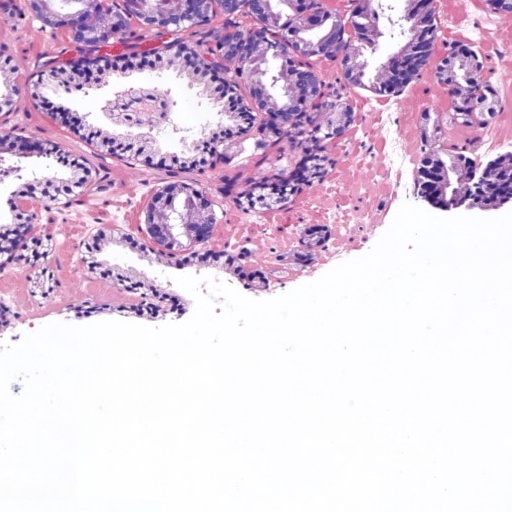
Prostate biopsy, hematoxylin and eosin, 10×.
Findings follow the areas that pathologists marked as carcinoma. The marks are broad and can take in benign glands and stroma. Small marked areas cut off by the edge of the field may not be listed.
Diagnosis: adenocarcinoma
Gleason pattern 3: about 30% of the tissue